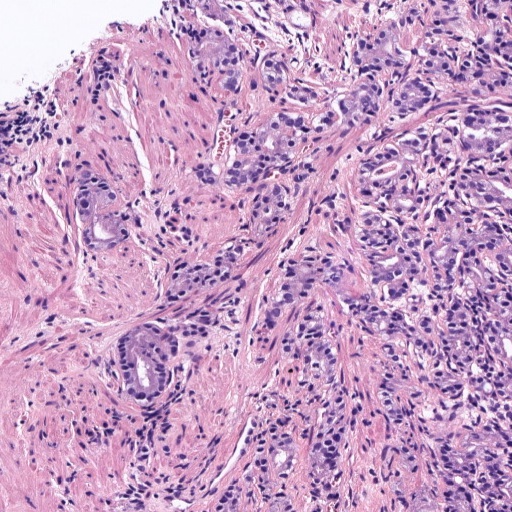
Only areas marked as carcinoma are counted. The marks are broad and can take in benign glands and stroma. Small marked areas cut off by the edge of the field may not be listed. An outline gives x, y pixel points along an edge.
H&E section of a prostate core biopsy.
Prostatic adenocarcinoma, Gleason pattern 4 in about 55% of the tissue.
Pattern 4:
176,0 190,78 249,115 222,172 186,174 247,218 160,297 261,275 254,359 291,315 298,408 211,511 367,487 395,511 511,511 511,0